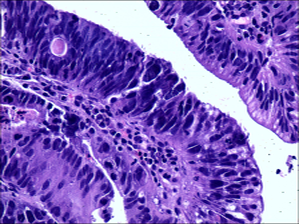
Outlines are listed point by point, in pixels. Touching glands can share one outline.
Endoscopic biopsy of the large bowel, hematoxylin and eosin.
Impression: colorectal adenocarcinoma.
Tumor epithelium:
0,0 0,223 92,223 96,208 106,221 112,188 84,139 128,223 260,223 247,136 185,93 167,61 43,0
144,0 206,69 239,89 246,114 298,142 298,0